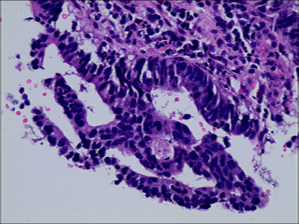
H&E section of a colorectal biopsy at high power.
Diagnosis: colorectal adenocarcinoma.